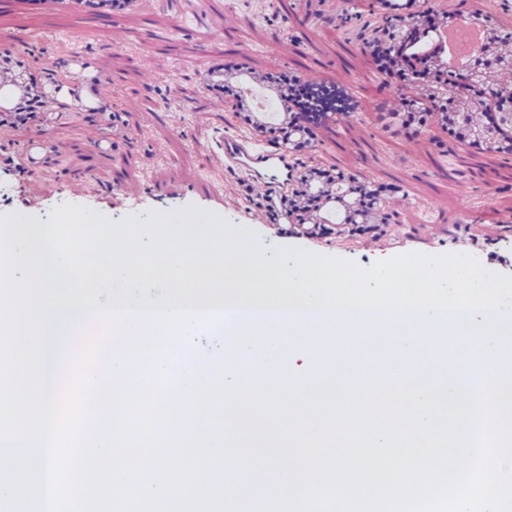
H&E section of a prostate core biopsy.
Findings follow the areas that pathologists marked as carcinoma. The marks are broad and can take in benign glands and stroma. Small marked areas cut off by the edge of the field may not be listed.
Adenocarcinoma of the prostate, Gleason pattern 4 in about 85% of the tissue.
Cribriform pattern: absent.